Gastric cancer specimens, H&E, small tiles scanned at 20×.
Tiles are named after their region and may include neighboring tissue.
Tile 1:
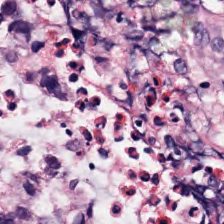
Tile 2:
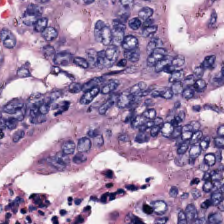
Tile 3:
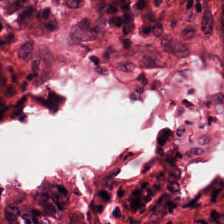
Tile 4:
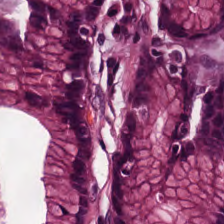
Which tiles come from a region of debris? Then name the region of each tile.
Tile 1.
Tile 1: debris.
Tile 2: tumor epithelium.
Tile 3: tumor epithelium.
Tile 4: normal mucosa.